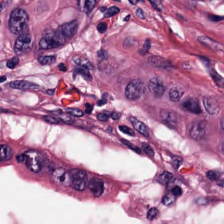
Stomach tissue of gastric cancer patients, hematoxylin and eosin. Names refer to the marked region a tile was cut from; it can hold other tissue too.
Region of tumor epithelium.
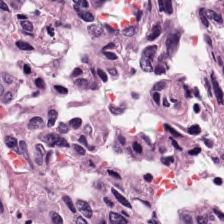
Region of tumor epithelium.
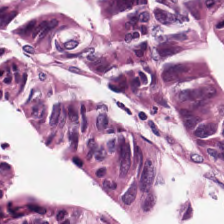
Region of tumor epithelium.
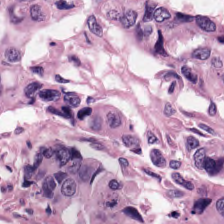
Region of tumor epithelium.
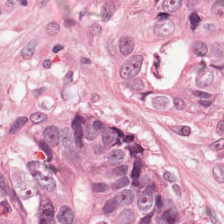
Region of tumor epithelium.
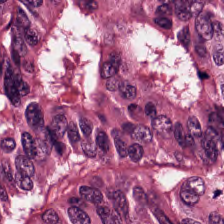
Region of tumor epithelium.